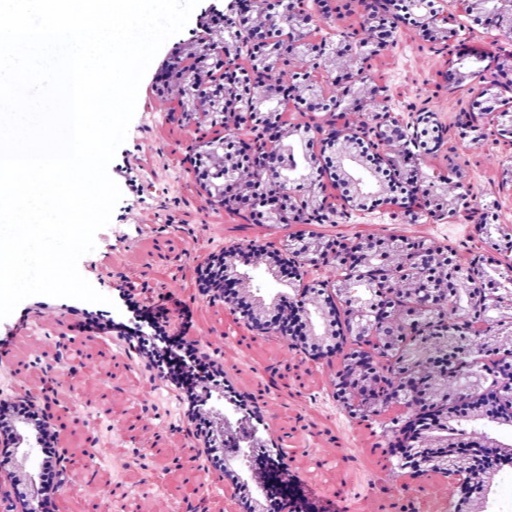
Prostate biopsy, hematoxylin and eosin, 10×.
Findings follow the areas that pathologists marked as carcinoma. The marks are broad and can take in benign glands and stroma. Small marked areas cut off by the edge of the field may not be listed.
Diagnosis: adenocarcinoma of the prostate
Gleason pattern 4: about 50% of the tissue